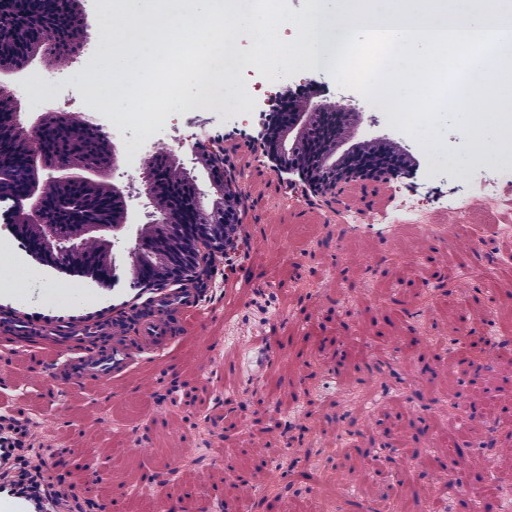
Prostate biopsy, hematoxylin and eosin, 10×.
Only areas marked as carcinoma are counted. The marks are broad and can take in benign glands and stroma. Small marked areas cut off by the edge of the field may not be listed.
No carcinoma. Benign prostate.